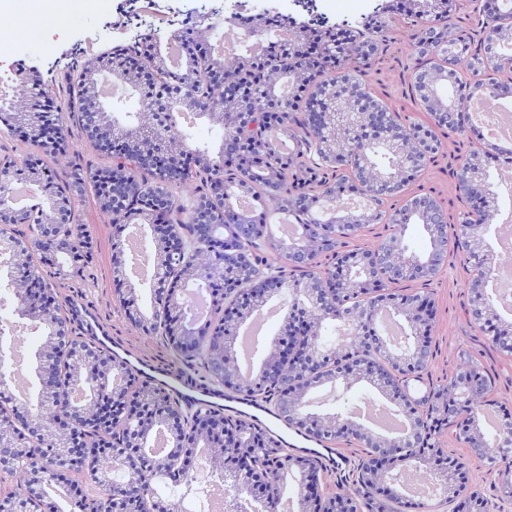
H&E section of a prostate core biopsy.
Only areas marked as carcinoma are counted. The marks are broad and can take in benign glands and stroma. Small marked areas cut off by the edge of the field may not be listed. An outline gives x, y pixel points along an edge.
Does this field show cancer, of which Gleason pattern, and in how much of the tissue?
Yes: adenocarcinoma, Gleason pattern 3.
Pattern 3 in nearly all of the tissue.
Pattern 3:
0,58 0,511 511,511 511,0 113,11 112,45